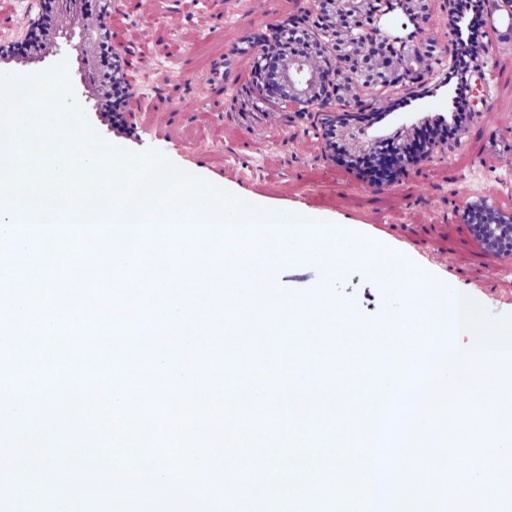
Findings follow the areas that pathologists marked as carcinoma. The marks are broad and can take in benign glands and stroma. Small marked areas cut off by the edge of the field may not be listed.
Prostate tissue from a needle core, H&E.
Adenocarcinoma of the prostate, Gleason pattern 4 in about 10% of the tissue.